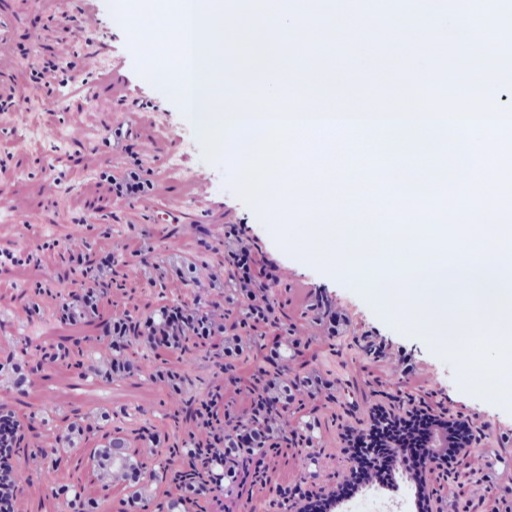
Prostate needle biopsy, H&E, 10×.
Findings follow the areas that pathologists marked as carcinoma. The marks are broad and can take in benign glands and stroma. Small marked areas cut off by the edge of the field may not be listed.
Diagnosis: prostatic adenocarcinoma
Gleason pattern 5: about 10% of the tissue
Gleason pattern 4: about 10% of the tissue